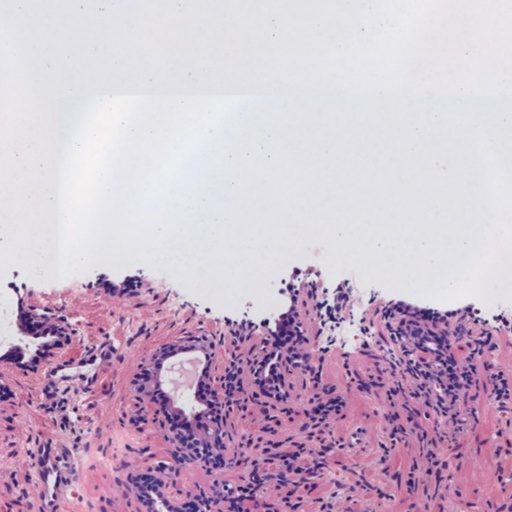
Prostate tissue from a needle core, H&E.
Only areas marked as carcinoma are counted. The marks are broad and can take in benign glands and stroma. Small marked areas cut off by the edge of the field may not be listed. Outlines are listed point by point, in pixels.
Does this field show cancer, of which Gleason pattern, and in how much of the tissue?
No carcinoma. Benign prostate.